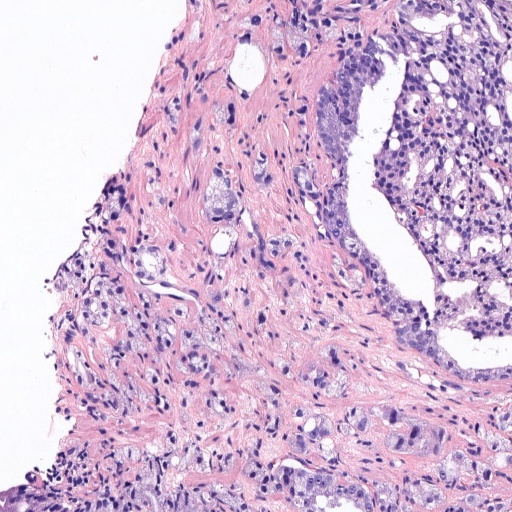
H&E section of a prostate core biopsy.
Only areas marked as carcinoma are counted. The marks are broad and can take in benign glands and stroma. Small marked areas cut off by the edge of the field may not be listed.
Adenocarcinoma of the prostate, Gleason pattern 4 in about 30% of the tissue.
There is a cribriform component.